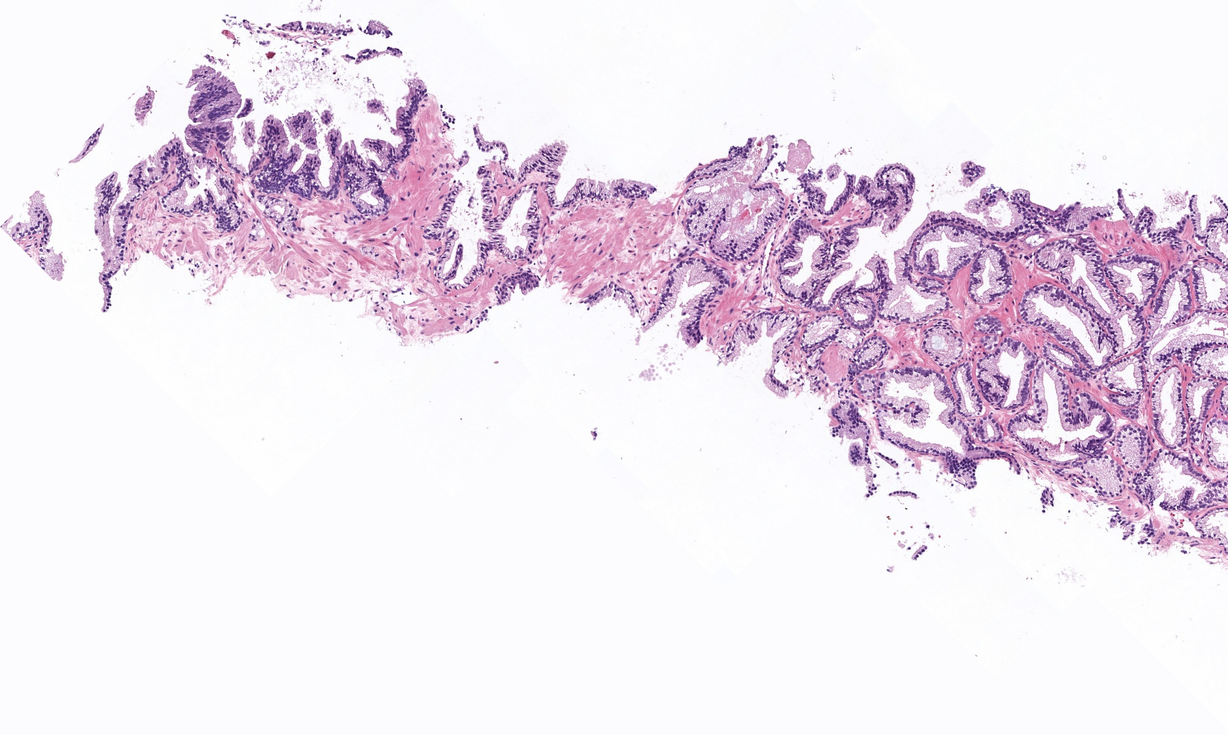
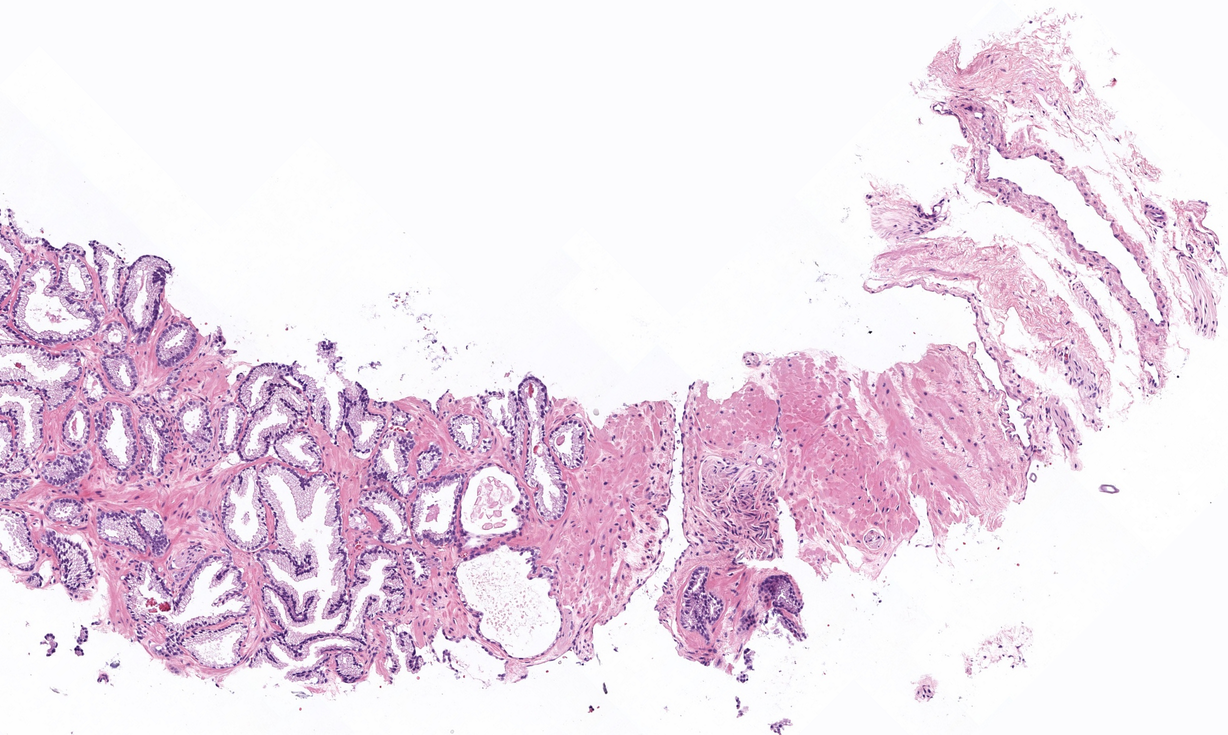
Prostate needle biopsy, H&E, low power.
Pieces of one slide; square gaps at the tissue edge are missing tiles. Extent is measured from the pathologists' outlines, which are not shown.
Adenocarcinoma, Gleason score 3+3=6, grade group 1.
Carcinoma involves about 45% of the tissue.